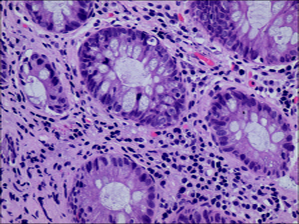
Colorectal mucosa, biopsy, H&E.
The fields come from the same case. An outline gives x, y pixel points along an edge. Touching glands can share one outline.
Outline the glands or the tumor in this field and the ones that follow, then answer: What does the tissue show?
Glands in the picture above:
(0, 40) (0, 88) (6, 87) (9, 75) (8, 67) (5, 63) (5, 48) (3, 42)
(33, 54) (20, 68) (23, 93) (37, 106) (48, 107) (59, 113) (67, 108) (66, 96) (52, 74) (46, 57)
(24, 0) (32, 19) (53, 32) (76, 28) (92, 11) (90, 0)
(78, 169) (69, 197) (75, 223) (150, 223) (153, 180) (145, 168) (125, 158) (98, 157)
(79, 48) (82, 83) (92, 95) (136, 124) (167, 127) (176, 121) (184, 88) (171, 56) (155, 37) (115, 25)
(172, 223) (244, 223) (244, 220) (226, 211) (216, 212) (202, 206) (186, 210)
(191, 0) (211, 40) (262, 65) (298, 61) (298, 0)
(218, 94) (206, 119) (220, 136) (219, 150) (231, 151) (251, 168) (282, 176) (293, 145) (279, 111) (233, 87)
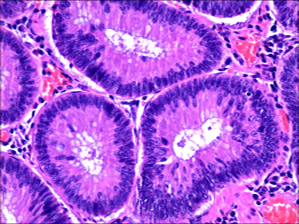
Glands in the picture above:
(0, 14) (4, 17) (14, 16) (17, 12) (23, 10) (27, 0) (0, 0)
(0, 26) (0, 123) (18, 120) (36, 102) (38, 82) (31, 51) (19, 37)
(1, 151) (0, 222) (69, 223) (66, 209) (20, 159)
(62, 93) (34, 117) (38, 163) (69, 200) (94, 215) (110, 214) (125, 200) (134, 174) (128, 120) (103, 97)
(52, 35) (61, 54) (114, 94) (154, 93) (218, 66) (217, 38) (163, 0) (57, 0)
(262, 89) (208, 77) (146, 104) (136, 202) (143, 223) (185, 223) (207, 201) (208, 190) (243, 181) (267, 166) (278, 136)
(179, 0) (181, 3) (191, 4) (199, 7) (204, 13) (208, 13) (219, 17) (237, 15) (242, 12) (245, 8) (250, 6) (253, 0)
(274, 0) (276, 19) (284, 25) (290, 26) (294, 24) (298, 26) (298, 0)
(296, 48) (295, 55) (286, 61) (281, 79) (283, 82) (282, 93) (286, 97) (290, 122) (294, 130) (294, 139) (291, 146) (292, 165) (296, 174) (298, 174) (298, 48)
Low-grade dysplasia (intraepithelial neoplasia).